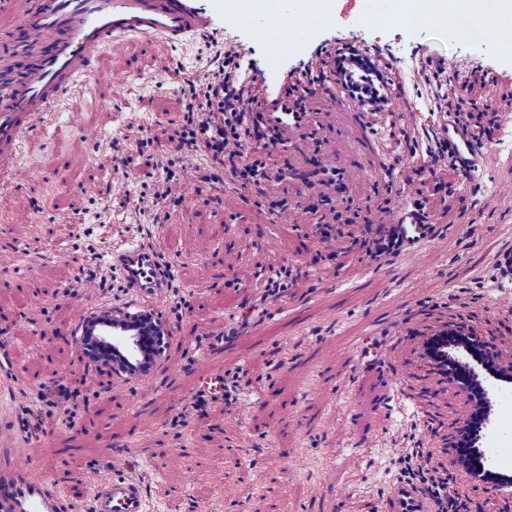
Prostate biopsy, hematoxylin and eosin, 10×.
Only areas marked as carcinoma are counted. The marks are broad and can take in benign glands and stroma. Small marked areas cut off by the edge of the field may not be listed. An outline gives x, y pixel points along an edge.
No carcinoma. Benign prostate.